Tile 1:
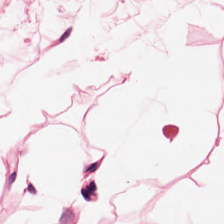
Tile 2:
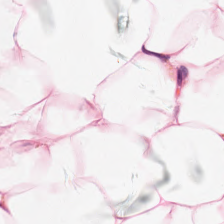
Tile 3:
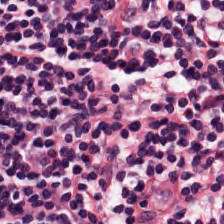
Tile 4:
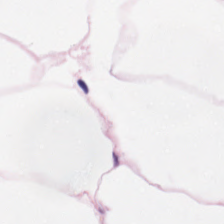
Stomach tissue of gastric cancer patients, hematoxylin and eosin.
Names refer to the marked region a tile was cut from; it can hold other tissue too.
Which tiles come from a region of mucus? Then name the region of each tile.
None of them.
Tile 1: adipose tissue.
Tile 2: adipose tissue.
Tile 3: lymphocyte aggregate.
Tile 4: adipose tissue.